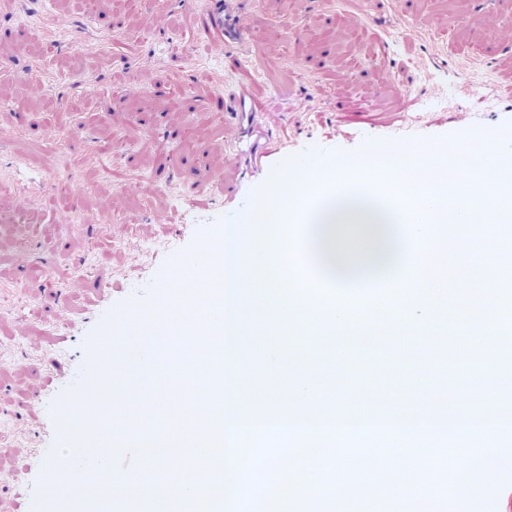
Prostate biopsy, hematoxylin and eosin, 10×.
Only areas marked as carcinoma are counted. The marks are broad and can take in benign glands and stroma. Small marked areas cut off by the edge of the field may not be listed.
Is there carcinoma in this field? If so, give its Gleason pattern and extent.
Benign prostatic tissue; no carcinoma.